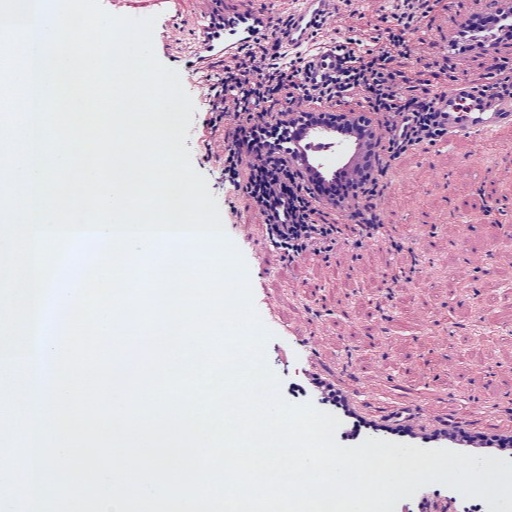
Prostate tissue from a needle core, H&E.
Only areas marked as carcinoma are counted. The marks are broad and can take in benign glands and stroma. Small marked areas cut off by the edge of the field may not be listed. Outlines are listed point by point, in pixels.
Benign prostatic tissue; no carcinoma.